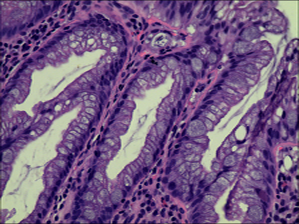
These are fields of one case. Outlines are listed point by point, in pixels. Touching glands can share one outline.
Endoscopic biopsy of the large bowel, hematoxylin and eosin.
Epithelium in the picture above:
(0, 38) (34, 25) (65, 0) (0, 0)
(100, 14) (56, 34) (0, 93) (0, 223) (41, 223) (126, 57) (122, 27)
(154, 0) (162, 20) (189, 32) (191, 44) (150, 59) (127, 84) (76, 194) (72, 223) (109, 220) (157, 159) (193, 82) (214, 68) (221, 73) (161, 180) (186, 204) (190, 223) (264, 223) (275, 179) (271, 151) (298, 142) (298, 39) (276, 0)
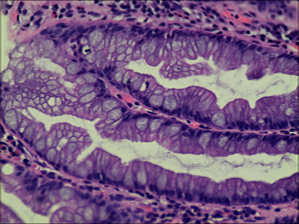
Epithelium in the picture above:
(0, 72) (0, 120) (56, 168) (187, 201) (298, 198) (298, 137) (134, 112) (99, 79) (217, 127) (296, 127) (297, 55) (224, 34) (60, 23) (18, 43)
(0, 157) (0, 223) (121, 223) (109, 203)
Impression: serrated adenoma.